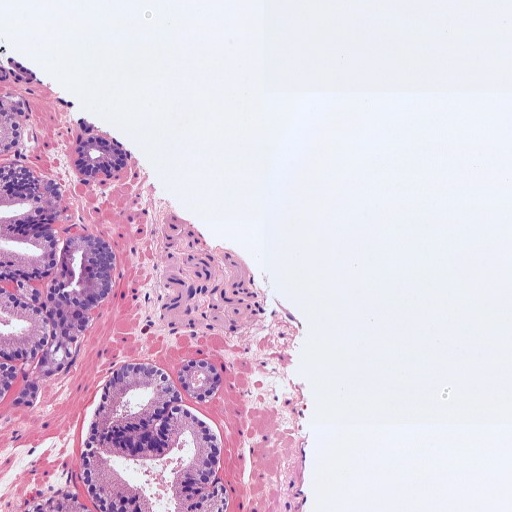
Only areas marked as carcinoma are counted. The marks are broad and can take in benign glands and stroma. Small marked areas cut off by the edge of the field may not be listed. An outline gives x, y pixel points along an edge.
Prostate biopsy, hematoxylin and eosin, 10×.
Prostatic adenocarcinoma, Gleason pattern 3 in about 65% of the tissue.
Pattern 3:
0,55 0,511 241,511 209,419 226,360 189,341 139,352 106,312 127,281 93,216 139,179 124,146